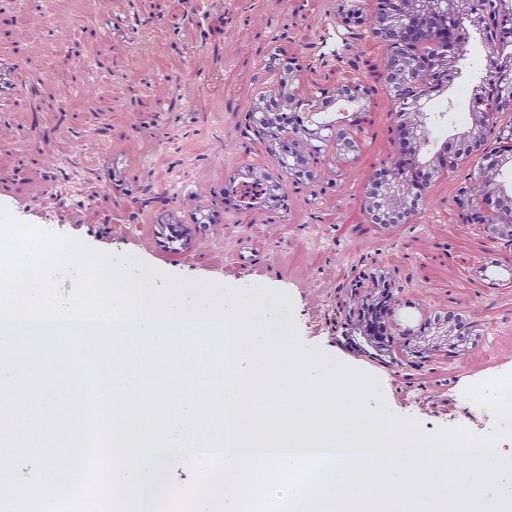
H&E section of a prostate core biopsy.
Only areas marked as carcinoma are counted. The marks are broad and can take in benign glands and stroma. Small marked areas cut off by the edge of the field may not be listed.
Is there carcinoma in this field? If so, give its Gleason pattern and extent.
Yes: prostatic adenocarcinoma, Gleason pattern 3.
Pattern 3 in about 50% of the tissue.